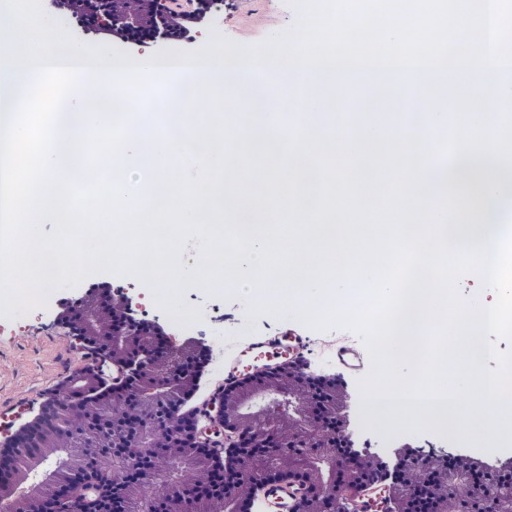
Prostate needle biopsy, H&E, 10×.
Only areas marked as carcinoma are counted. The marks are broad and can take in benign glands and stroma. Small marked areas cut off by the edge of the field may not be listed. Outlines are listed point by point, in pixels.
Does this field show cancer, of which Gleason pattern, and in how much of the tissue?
Yes: adenocarcinoma of the prostate, Gleason pattern 4.
Pattern 4 in about 70% of the tissue.
Cribriform glands are present.
Pattern 4:
(0, 450) (0, 511) (511, 511) (511, 463) (377, 463) (299, 374) (223, 374) (179, 415) (196, 349) (153, 341) (108, 291) (72, 299) (64, 341) (79, 364)